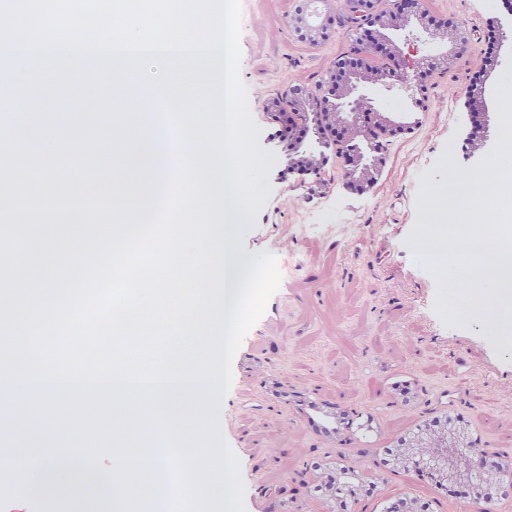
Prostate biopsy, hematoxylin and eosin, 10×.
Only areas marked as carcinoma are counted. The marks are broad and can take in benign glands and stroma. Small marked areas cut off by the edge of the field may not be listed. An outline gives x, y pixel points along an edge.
Adenocarcinoma of the prostate, Gleason pattern 3 in about 45% of the tissue.
Pattern 3:
(257, 384) (318, 436) (345, 435) (375, 451) (307, 464) (307, 472) (320, 480) (309, 487) (309, 495) (328, 500) (337, 511) (499, 511) (511, 498) (511, 450) (487, 442) (472, 413) (435, 413) (381, 441) (387, 420) (419, 412) (427, 402) (419, 377) (410, 370) (390, 373) (381, 383) (390, 403) (365, 411) (304, 391) (284, 376) (269, 376)
(292, 0) (284, 32) (294, 47) (314, 53) (337, 31) (347, 38) (317, 70) (263, 87) (259, 112) (273, 126) (264, 141) (279, 145) (283, 156) (276, 179) (319, 174) (335, 155) (337, 190) (362, 200) (384, 182) (390, 142) (411, 137) (430, 120) (430, 79) (462, 64) (467, 30) (430, 10) (427, 0)